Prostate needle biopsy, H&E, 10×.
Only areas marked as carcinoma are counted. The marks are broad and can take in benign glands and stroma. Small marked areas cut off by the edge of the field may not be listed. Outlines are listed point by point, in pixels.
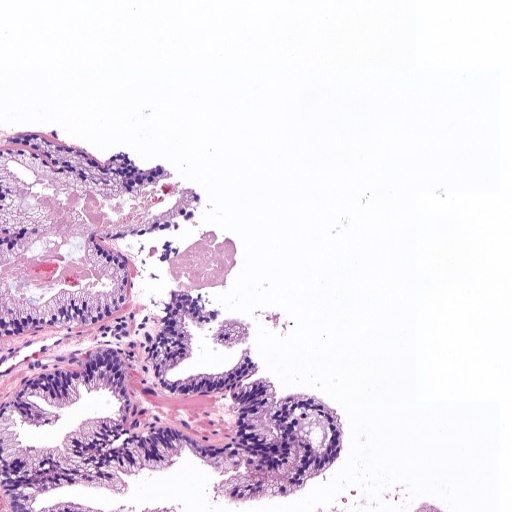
Diagnosis: adenocarcinoma of the prostate
Gleason pattern 3: nearly all of the tissue
Pattern 3:
(0, 130) (0, 511) (177, 511) (129, 503) (128, 490) (180, 458) (209, 468) (211, 492) (232, 505) (287, 499) (345, 449) (343, 417) (314, 392) (279, 391) (253, 357) (252, 325) (212, 305) (239, 247) (198, 226) (203, 196) (123, 148) (94, 153) (55, 127)